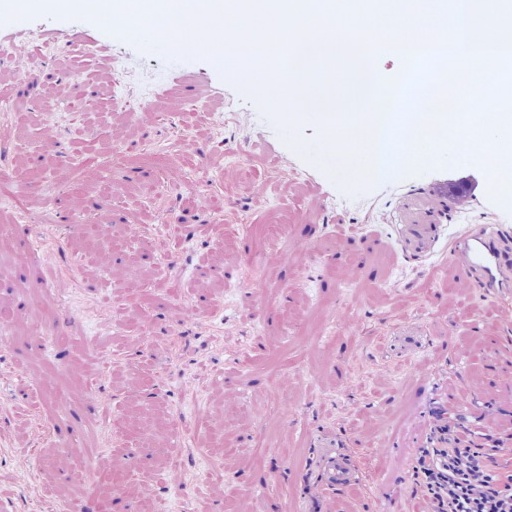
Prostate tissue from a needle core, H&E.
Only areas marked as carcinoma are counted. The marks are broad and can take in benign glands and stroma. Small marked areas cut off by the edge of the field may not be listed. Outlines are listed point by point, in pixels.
No carcinoma. Benign prostate.